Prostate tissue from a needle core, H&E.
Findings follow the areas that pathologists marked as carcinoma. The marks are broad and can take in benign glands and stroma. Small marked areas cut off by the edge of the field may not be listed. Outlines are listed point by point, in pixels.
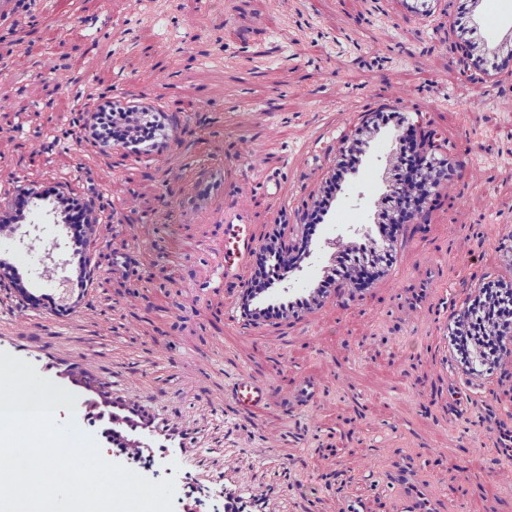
No carcinoma. Benign prostate.